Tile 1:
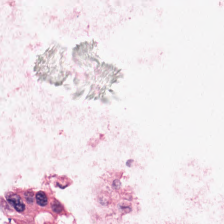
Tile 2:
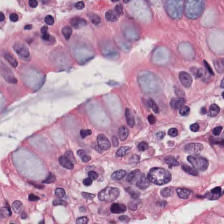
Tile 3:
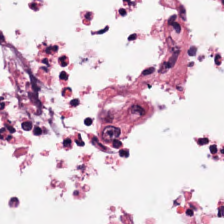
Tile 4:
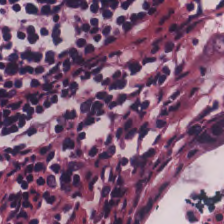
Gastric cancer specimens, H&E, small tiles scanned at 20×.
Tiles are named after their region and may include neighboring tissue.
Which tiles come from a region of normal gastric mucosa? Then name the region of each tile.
Tile 2.
Tile 1: mucin.
Tile 2: normal gastric mucosa.
Tile 3: debris.
Tile 4: lymphocyte aggregate.